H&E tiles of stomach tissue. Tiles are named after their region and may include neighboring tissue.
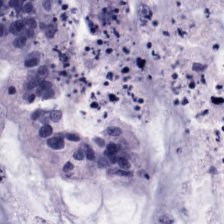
Tissue class: debris.
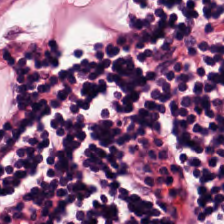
Tissue class: lymphocyte aggregate.
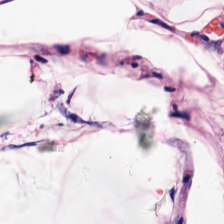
Tissue class: adipose tissue.
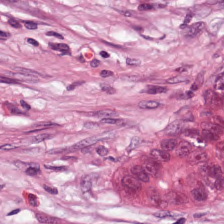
Tissue class: stroma.
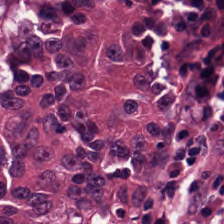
Tissue class: tumor epithelium.
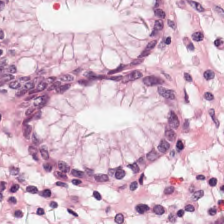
Tissue class: normal gastric mucosa.
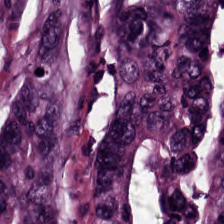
Tissue class: tumor epithelium.
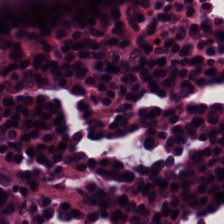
Tissue class: lymphocyte aggregate.